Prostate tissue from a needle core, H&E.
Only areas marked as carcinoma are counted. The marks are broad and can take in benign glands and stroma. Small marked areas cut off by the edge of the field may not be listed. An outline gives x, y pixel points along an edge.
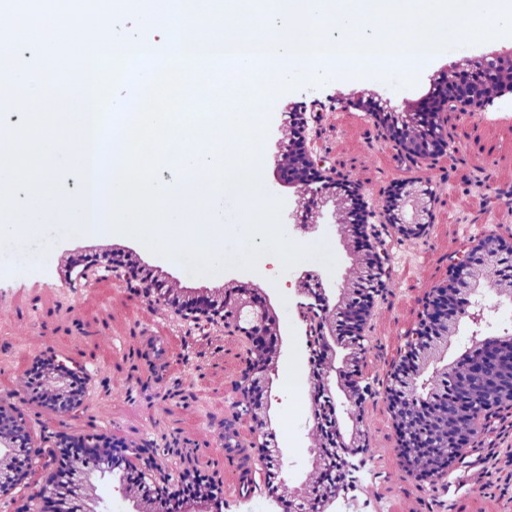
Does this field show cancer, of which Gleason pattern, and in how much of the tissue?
Benign prostatic tissue; no carcinoma.